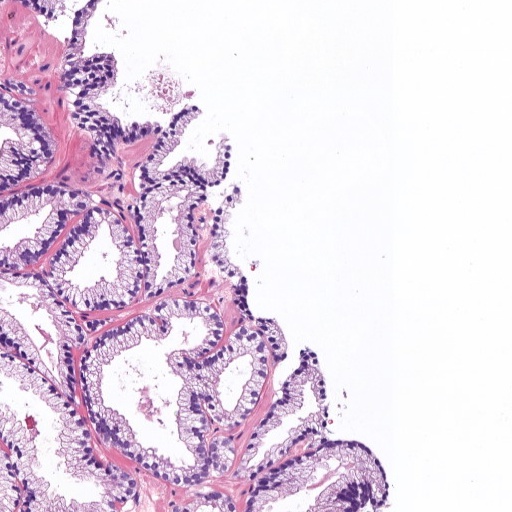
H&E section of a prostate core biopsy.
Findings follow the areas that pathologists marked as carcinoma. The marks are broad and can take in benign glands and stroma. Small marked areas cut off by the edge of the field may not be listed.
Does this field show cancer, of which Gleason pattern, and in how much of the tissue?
Yes: adenocarcinoma of the prostate, Gleason pattern 3.
Pattern 3 in nearly all of the tissue.